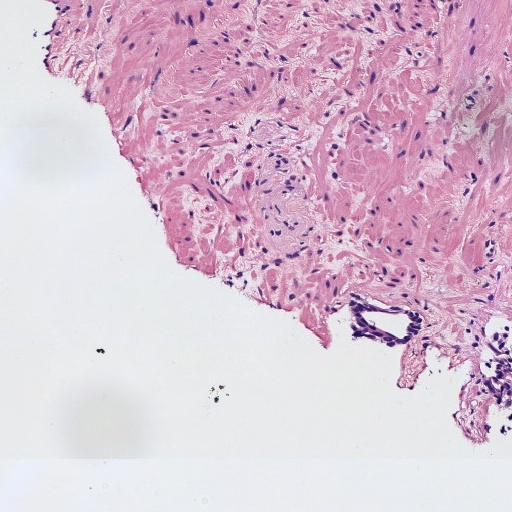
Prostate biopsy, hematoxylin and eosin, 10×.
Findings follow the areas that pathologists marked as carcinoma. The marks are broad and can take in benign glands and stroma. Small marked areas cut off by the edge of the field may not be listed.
No carcinoma. Benign prostate.